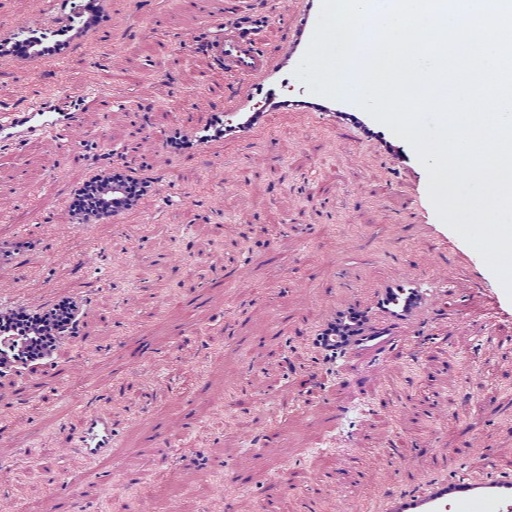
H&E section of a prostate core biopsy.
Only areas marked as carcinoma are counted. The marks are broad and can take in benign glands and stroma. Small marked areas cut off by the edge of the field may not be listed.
No carcinoma. Benign prostate.